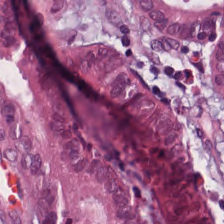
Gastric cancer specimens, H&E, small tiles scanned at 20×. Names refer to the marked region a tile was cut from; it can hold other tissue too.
Region of tumor epithelium.